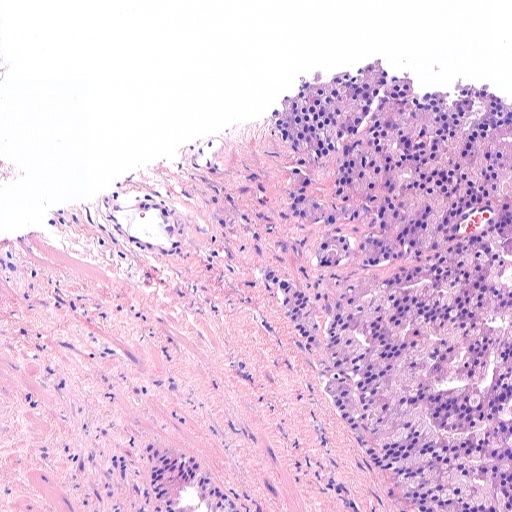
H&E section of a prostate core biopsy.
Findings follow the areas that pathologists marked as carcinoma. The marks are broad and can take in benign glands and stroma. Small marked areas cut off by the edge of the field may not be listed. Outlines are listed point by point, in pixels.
Adenocarcinoma, Gleason pattern 4 in about 40% of the tissue.
No cribriform glands.
Pattern 4:
(277, 113) (277, 133) (331, 172) (295, 243) (355, 310) (323, 377) (355, 472) (396, 511) (511, 511) (511, 99) (378, 95) (322, 131)